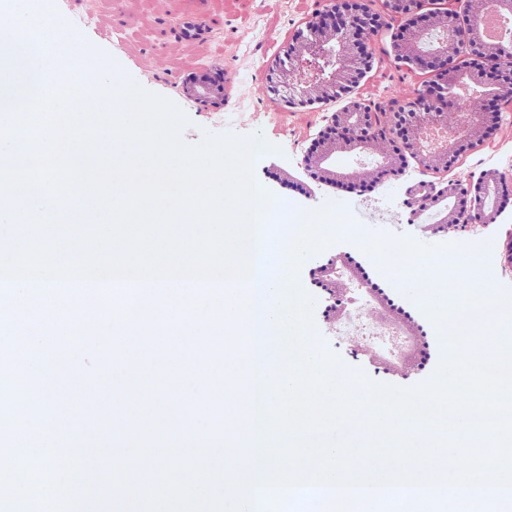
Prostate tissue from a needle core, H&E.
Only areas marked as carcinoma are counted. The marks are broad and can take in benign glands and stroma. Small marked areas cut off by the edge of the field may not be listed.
Prostatic adenocarcinoma, Gleason pattern 3 in about 65% of the tissue.